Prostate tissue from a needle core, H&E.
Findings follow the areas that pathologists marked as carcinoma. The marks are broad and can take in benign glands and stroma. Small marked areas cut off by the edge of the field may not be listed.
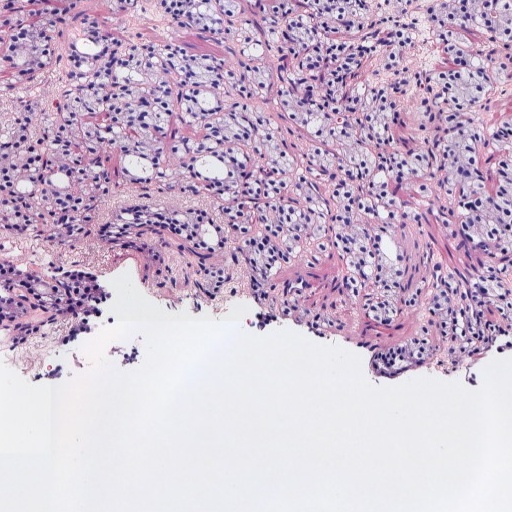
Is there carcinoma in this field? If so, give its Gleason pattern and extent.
Yes: prostatic adenocarcinoma, Gleason pattern 4.
Pattern 4 in nearly all of the tissue.
No cribriform glands.